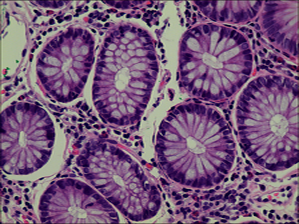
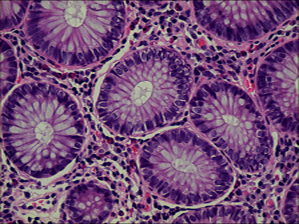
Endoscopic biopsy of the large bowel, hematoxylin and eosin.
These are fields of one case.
The tissue shows bland colorectal crypts without dysplasia.